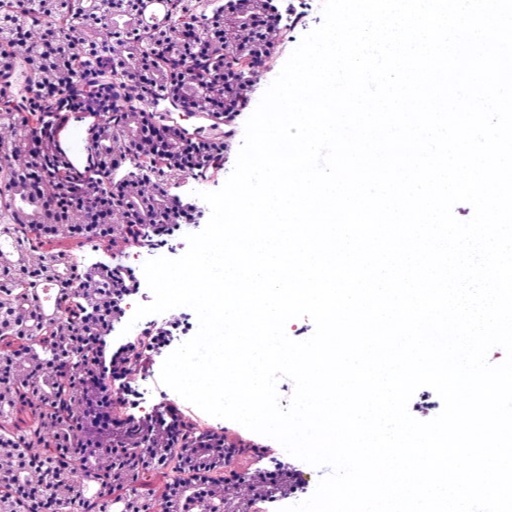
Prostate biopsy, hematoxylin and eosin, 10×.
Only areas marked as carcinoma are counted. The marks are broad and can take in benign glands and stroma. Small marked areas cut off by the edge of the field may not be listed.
Adenocarcinoma, Gleason pattern 4 in about 85% of the tissue.
Cribriform pattern: absent.